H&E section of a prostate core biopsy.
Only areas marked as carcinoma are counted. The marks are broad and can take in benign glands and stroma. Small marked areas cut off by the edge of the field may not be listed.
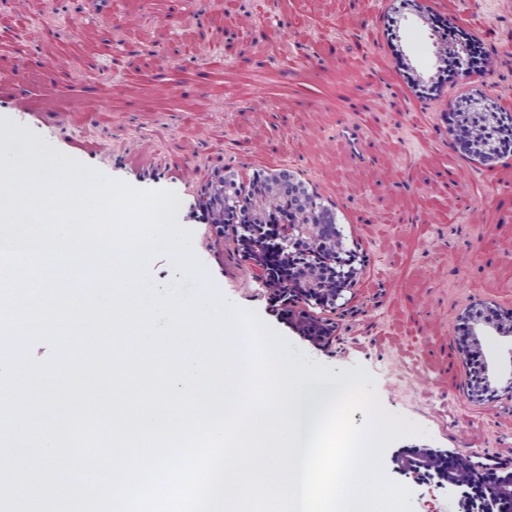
Diagnosis: prostatic adenocarcinoma
Gleason pattern 3: about 25% of the tissue